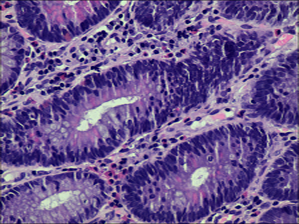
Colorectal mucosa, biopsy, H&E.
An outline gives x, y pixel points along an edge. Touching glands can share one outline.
Glands:
0,22 0,94 14,85 24,50 20,47 23,38 13,27
264,37 255,32 223,33 196,44 194,54 183,62 143,60 86,75 82,86 47,99 37,108 16,110 12,119 0,122 0,159 16,165 38,161 44,166 92,162 135,133 161,125 167,116 186,112 204,101 215,86 246,72
106,188 95,174 81,170 28,181 0,194 0,223 81,223 103,205
17,19 38,38 67,41 88,31 120,0 16,0
266,136 241,124 204,132 174,147 162,161 139,168 122,186 122,200 132,213 156,223 188,223 209,215 248,185
135,18 143,25 159,30 164,24 172,24 175,18 199,0 138,0
222,16 275,23 298,15 298,0 219,0
298,49 283,61 275,62 257,81 252,102 260,116 298,124
298,206 272,208 263,213 259,223 298,223
298,142 290,146 284,156 274,163 264,187 270,199 298,199
The findings are those of low-grade intraepithelial neoplasia.